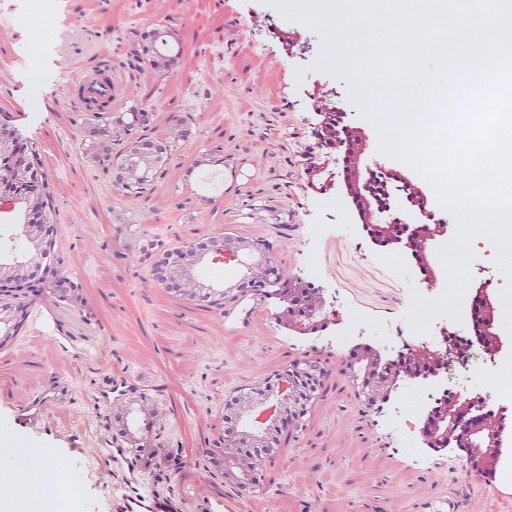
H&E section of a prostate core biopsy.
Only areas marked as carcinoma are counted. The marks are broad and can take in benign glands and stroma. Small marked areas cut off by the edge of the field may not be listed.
Diagnosis: prostatic adenocarcinoma
Gleason pattern 4: about 30% of the tissue